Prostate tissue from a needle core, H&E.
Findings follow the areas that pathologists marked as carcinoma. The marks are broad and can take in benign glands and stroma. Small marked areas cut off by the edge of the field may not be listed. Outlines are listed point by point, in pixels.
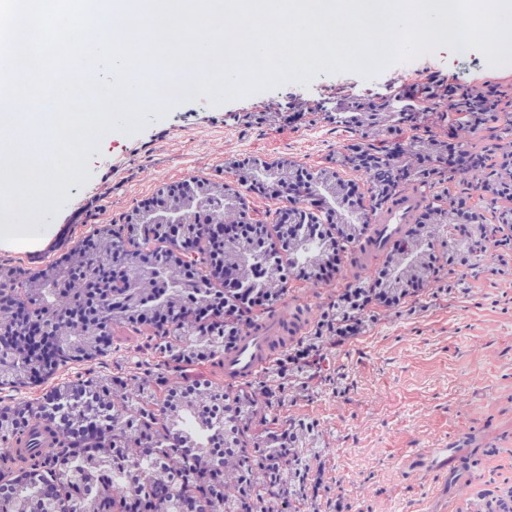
Diagnosis: prostatic adenocarcinoma
Gleason pattern 4: about 75% of the tissue
No cribriform glands.
Pattern 4:
(511, 72) (210, 154) (40, 247) (0, 246) (0, 511) (324, 511) (320, 358) (511, 275)